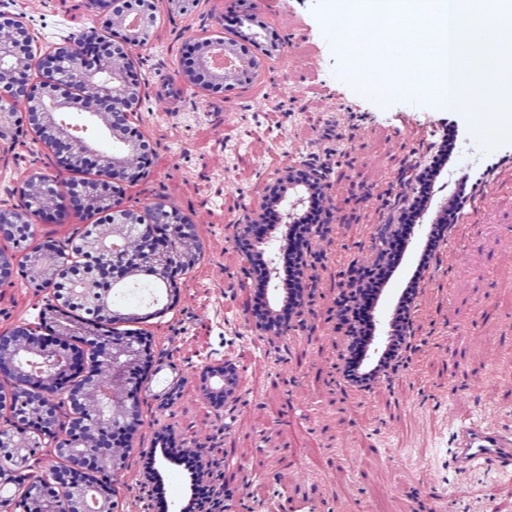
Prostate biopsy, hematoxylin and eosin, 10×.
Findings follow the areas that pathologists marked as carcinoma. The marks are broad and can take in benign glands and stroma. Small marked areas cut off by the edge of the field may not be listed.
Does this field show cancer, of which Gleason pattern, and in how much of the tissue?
Yes: adenocarcinoma, Gleason patterns 3 and 4.
Pattern 3 in about 30% and pattern 4 in about 5% of the tissue.